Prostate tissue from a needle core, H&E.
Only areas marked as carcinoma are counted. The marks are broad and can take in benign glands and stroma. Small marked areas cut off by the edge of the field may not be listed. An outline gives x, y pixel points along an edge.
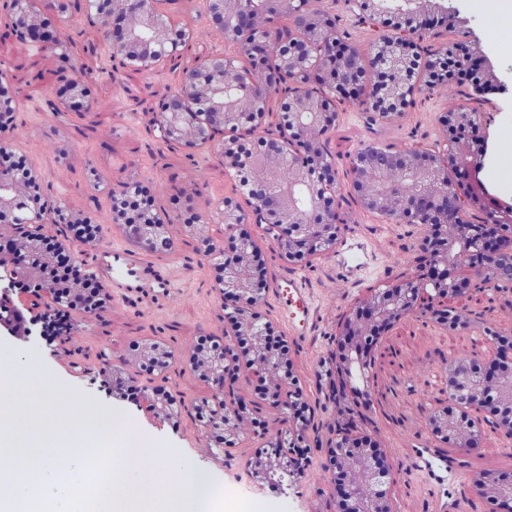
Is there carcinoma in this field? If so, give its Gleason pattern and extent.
Yes: adenocarcinoma of the prostate, Gleason pattern 4.
Pattern 4 in nearly all of the tissue.
Pattern 4:
(0, 0) (0, 286) (37, 337) (311, 511) (511, 511) (499, 115) (429, 1)